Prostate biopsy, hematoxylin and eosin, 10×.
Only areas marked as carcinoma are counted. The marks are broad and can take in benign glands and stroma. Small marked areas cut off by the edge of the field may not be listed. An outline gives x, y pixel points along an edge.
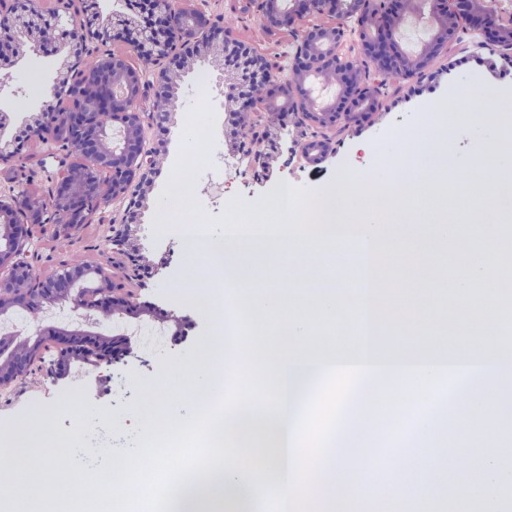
Diagnosis: adenocarcinoma of the prostate
Gleason pattern 3: about 45% of the tissue
Pattern 3:
511,0 216,0 144,58 86,60 55,118 52,159 40,187 26,197 0,188 0,300 26,286 26,265 34,257 76,246 120,214 137,157 141,98 176,39 200,24 235,21 264,39 276,59 276,77 245,125 247,143 254,149 287,144 302,174 320,175 341,153 346,111 361,86 394,85 456,46 511,54